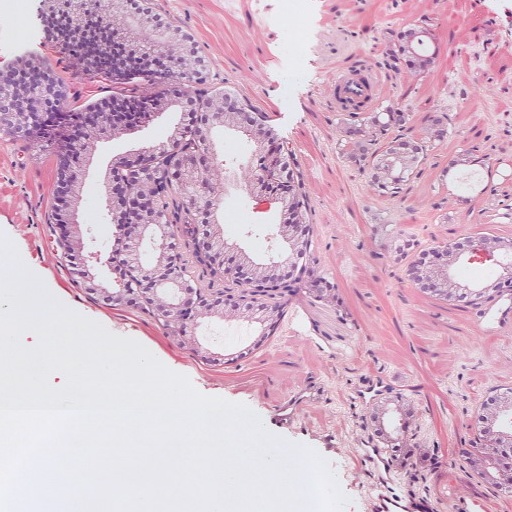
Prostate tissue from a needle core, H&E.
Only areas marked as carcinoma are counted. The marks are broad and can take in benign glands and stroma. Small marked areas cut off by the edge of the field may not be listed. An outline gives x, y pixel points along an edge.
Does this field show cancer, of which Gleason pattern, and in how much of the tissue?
Yes: adenocarcinoma of the prostate, Gleason pattern 4.
Pattern 4 in about 50% of the tissue.
Cribriform glands are present.
Pattern 4:
2,64 1,137 13,144 54,144 58,151 45,218 77,290 96,305 141,313 208,371 242,359 272,335 284,315 280,301 198,288 180,263 163,199 167,179 194,218 209,269 220,277 268,290 301,273 310,242 307,211 291,157 250,97 234,85 200,96 194,86 175,83 142,94 107,91 74,108 59,73 43,57
308,277 304,286 309,297 341,310 350,318 373,366 391,385 367,410 368,425 387,448 386,459 391,471 402,476 414,476 446,459 450,460 450,456 440,455 435,451 426,435 426,427 433,417 421,396 426,391 423,383 411,371 391,361 383,353 364,323 356,303 343,287 331,279 317,275
400,25 385,50 390,72 386,94 373,117 342,117 334,122 340,140 333,153 346,171 360,173 375,199 360,205 359,217 364,227 375,233 371,247 387,265 397,268 409,259 413,291 465,313 481,333 500,333 511,340 506,327 511,314 511,233 494,231 511,226 511,196 491,206 479,202 481,196 511,178 511,158 496,156 474,144 460,145 429,184 429,193 438,197 431,210 444,206 447,210 415,233 405,230 395,217 404,186 451,135 450,120 445,115 434,116 413,136 406,132 415,110 413,105 402,108 396,103 400,79 431,73 444,46 439,32 424,23
511,382 481,397 473,414 474,441 460,446 459,455 452,456 453,461 467,464 472,470 473,480 466,486 468,489 484,482 499,493 511,494 511,428 501,427 501,416 511,413